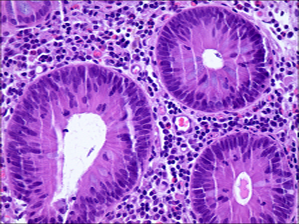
Colorectal mucosa, biopsy, H&E.
Diagnosis: low-grade dysplasia (intraepithelial neoplasia).